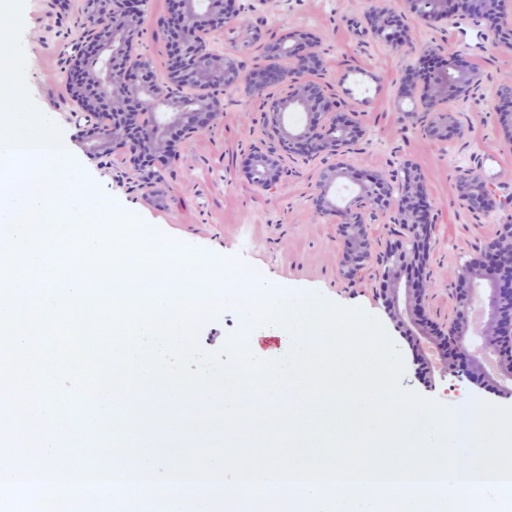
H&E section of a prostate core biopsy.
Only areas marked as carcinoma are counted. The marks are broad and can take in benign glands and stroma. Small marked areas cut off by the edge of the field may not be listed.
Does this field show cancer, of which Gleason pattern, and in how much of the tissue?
Yes: adenocarcinoma of the prostate, Gleason pattern 3.
Pattern 3 in about 70% of the tissue.